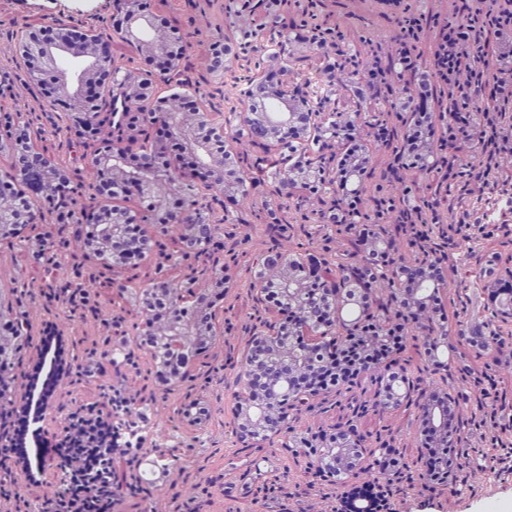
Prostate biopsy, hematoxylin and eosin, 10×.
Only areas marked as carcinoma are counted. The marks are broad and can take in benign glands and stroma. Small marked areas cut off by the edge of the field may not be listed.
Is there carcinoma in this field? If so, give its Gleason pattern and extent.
Yes: prostatic adenocarcinoma, Gleason pattern 4.
Pattern 4 in nearly all of the tissue.
No cribriform glands.